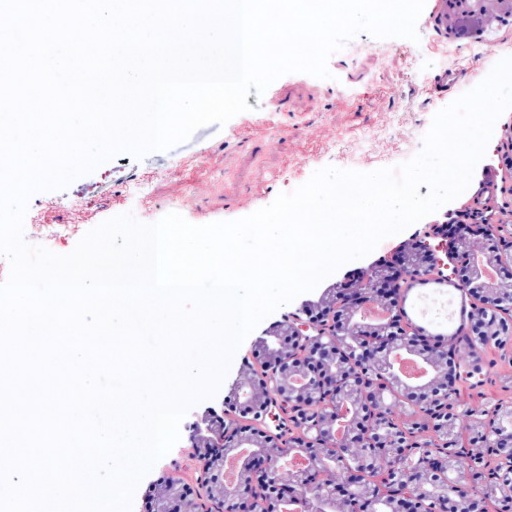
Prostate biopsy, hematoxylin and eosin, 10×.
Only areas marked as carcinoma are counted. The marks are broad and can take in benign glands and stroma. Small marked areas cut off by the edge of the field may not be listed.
Prostatic adenocarcinoma, Gleason pattern 4 in about 65% of the tissue.